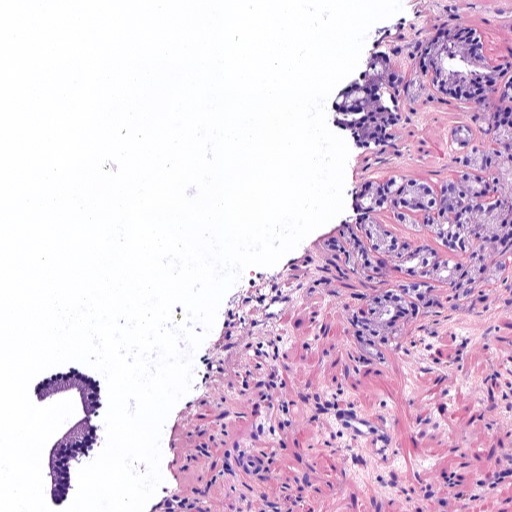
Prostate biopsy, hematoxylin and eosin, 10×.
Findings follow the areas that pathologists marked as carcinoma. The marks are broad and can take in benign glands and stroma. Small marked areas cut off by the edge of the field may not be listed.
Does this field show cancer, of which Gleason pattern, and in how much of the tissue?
Yes: adenocarcinoma, Gleason pattern 4.
Pattern 4 in about 25% of the tissue.
No cribriform glands.